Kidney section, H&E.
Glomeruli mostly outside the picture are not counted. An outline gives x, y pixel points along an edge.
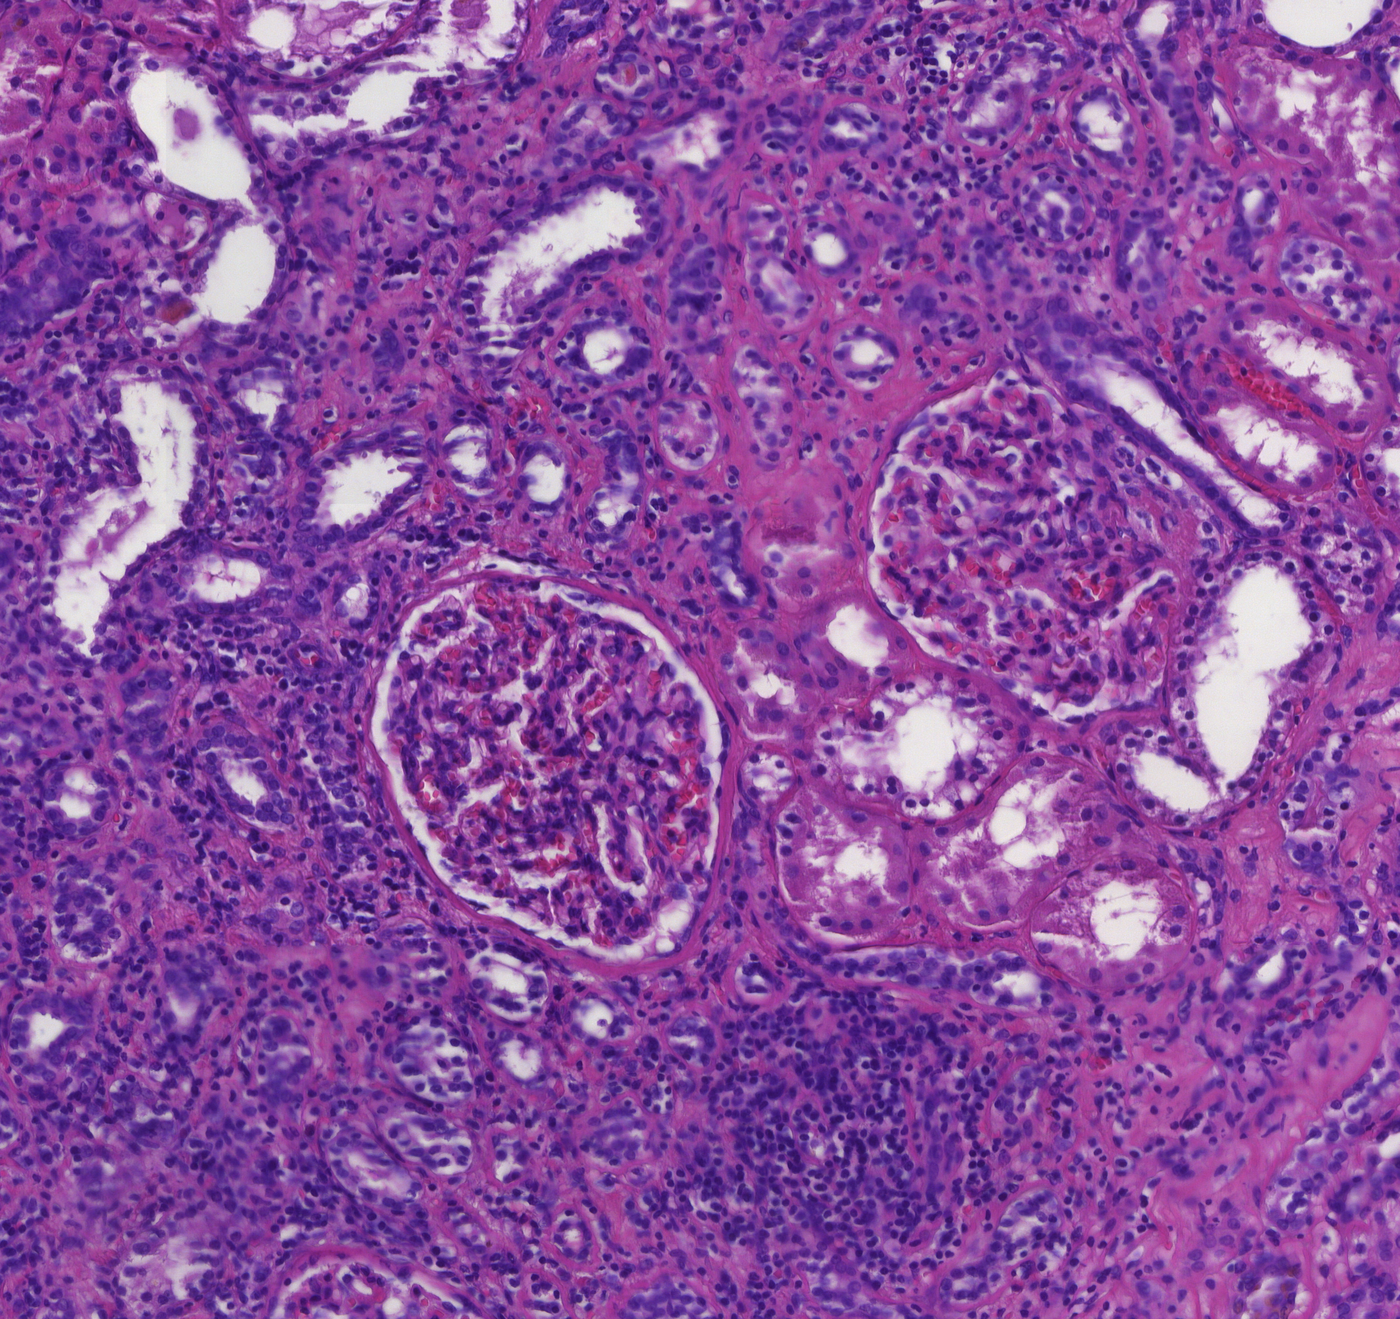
Normal glomerulus: 485,548 442,579 400,629 366,707 362,747 389,796 407,868 462,921 587,971 648,978 702,940 736,860 746,758 738,705 718,668 658,604 624,586 542,575
Normal glomerulus: 1005,366 974,393 923,411 871,474 861,511 871,575 904,642 1050,722 1141,714 1170,688 1209,621 1236,552 1234,523 1129,434
2 glomeruli, none sclerosed.